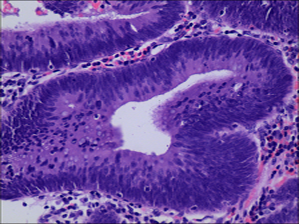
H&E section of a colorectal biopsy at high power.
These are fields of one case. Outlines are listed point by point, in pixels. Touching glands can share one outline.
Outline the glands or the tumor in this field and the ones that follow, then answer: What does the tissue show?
Glands in the picture above:
(185, 0) (106, 0) (118, 13) (140, 15) (1, 31) (0, 74) (31, 68) (57, 69) (141, 44) (172, 26) (181, 17)
(280, 52) (192, 38) (35, 87) (0, 114) (0, 199) (77, 188) (165, 210) (240, 208) (257, 175) (247, 135) (291, 90)
(42, 0) (45, 7) (60, 14) (72, 12) (83, 3) (83, 0)
(115, 206) (109, 202) (105, 202) (95, 210) (94, 214) (87, 223) (118, 223) (114, 213)
(193, 0) (202, 7) (203, 18) (298, 41) (298, 0)
(298, 177) (289, 179) (271, 195) (282, 203) (281, 210) (259, 219) (257, 223) (298, 223)
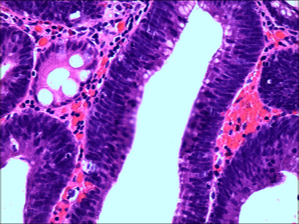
Glands in the picture above:
(0, 0) (0, 4) (23, 10) (31, 17) (73, 25) (99, 18) (105, 8) (102, 0)
(0, 26) (0, 117) (7, 114) (24, 96) (32, 65) (31, 42) (27, 34) (15, 27)
(0, 125) (0, 167) (15, 155) (29, 165) (24, 223) (49, 223) (75, 166) (77, 148) (68, 122) (30, 114)
(94, 47) (68, 41) (62, 45) (52, 44) (39, 56) (32, 91) (41, 106) (67, 104) (84, 91) (96, 64)
(255, 0) (153, 0) (112, 63) (88, 113) (84, 171) (91, 185) (68, 211) (70, 223) (95, 223) (130, 149) (143, 87) (170, 54) (195, 4) (222, 25) (223, 43) (210, 61) (179, 152) (181, 201) (172, 223) (204, 223) (214, 144) (224, 112) (263, 48) (260, 7)
(298, 119) (273, 116) (242, 143) (218, 181) (212, 223) (237, 223) (240, 206) (255, 190) (275, 184) (284, 170) (298, 172)
(298, 49) (274, 52) (262, 70) (259, 95) (270, 106) (298, 110)
(263, 0) (271, 15) (276, 19) (277, 24) (289, 29) (298, 30) (298, 9) (296, 7) (289, 5) (285, 0)
High-grade dysplasia (intraepithelial neoplasia).